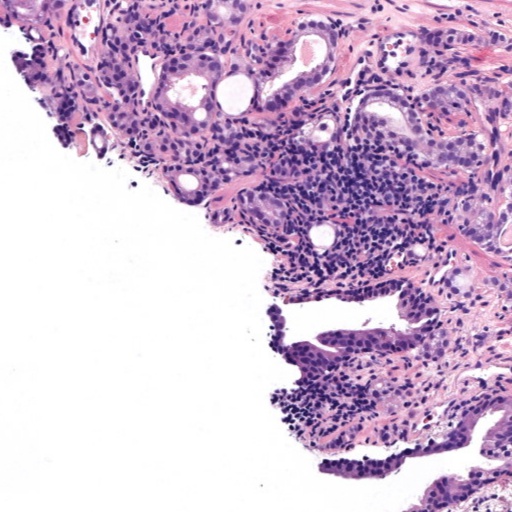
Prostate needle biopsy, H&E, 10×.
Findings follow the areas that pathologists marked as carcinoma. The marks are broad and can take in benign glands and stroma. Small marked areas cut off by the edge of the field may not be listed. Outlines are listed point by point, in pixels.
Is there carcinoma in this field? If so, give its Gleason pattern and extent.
Yes: adenocarcinoma, Gleason pattern 4.
Pattern 4 in about 10% of the tissue.
Pattern 4:
357,95 354,115 364,132 459,181 448,217 458,244 511,259 511,98 477,75 452,82 436,76 405,95 385,89
439,272 440,291 453,300 468,300 475,293 495,293 505,303 511,304 511,268 453,266 442,268